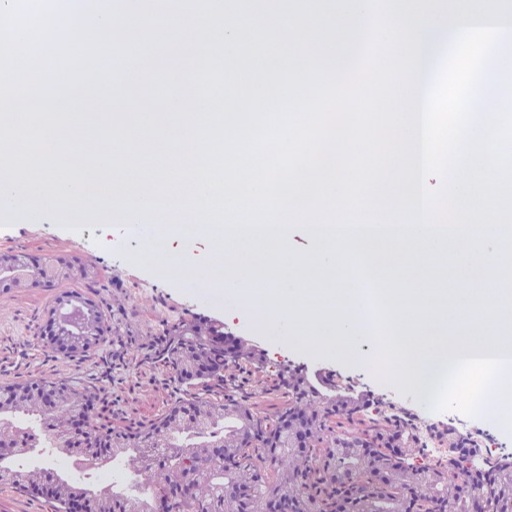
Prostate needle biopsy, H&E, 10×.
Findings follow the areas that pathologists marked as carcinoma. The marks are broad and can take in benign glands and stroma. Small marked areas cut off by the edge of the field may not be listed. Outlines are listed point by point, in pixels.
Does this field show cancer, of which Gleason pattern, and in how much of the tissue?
Yes: prostatic adenocarcinoma, Gleason pattern 4.
Pattern 4 in about 80% of the tissue.
Cribriform pattern: absent.
Pattern 4:
0,375 0,495 32,511 511,511 511,470 355,393 293,391 233,343 135,322 90,288 46,300 42,367